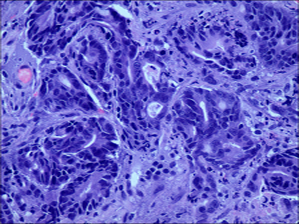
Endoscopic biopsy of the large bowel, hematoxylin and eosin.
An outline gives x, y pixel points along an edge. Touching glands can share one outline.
Tumor:
(32, 0) (28, 44) (42, 79) (36, 103) (64, 120) (37, 142) (0, 129) (0, 223) (83, 218) (108, 195) (120, 149) (160, 143) (162, 121) (186, 139) (195, 168) (189, 200) (215, 212) (221, 170) (260, 146) (238, 98) (176, 82) (159, 41) (132, 40) (129, 0)
(172, 29) (185, 56) (210, 59) (234, 78) (256, 63) (275, 71) (298, 63) (298, 0) (228, 0) (209, 21) (200, 17)
(298, 148) (272, 156) (260, 166) (249, 182) (245, 194) (255, 196) (271, 189) (277, 193) (298, 196)
The findings are those of adenocarcinoma.